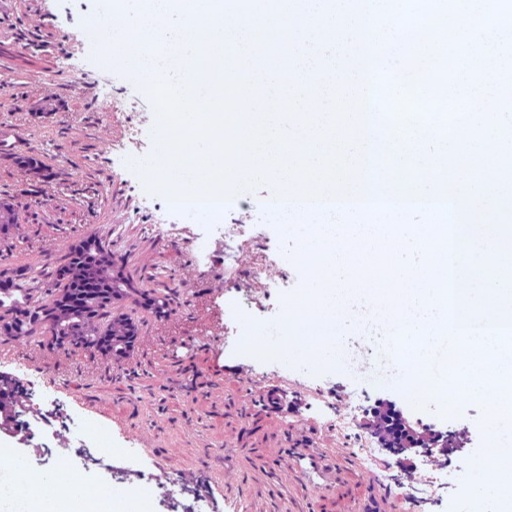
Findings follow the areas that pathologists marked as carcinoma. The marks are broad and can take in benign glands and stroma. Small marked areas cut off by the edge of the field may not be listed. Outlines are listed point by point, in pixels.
Prostate tissue from a needle core, H&E.
Diagnosis: prostatic adenocarcinoma
Gleason pattern 4: about 25% of the tissue
Cribriform pattern: absent.
Pattern 4:
(0, 91) (0, 318) (22, 329) (19, 340) (29, 334) (127, 356) (139, 347) (136, 326) (167, 311) (164, 290) (107, 245) (49, 156) (52, 134) (72, 111) (68, 97) (46, 86)